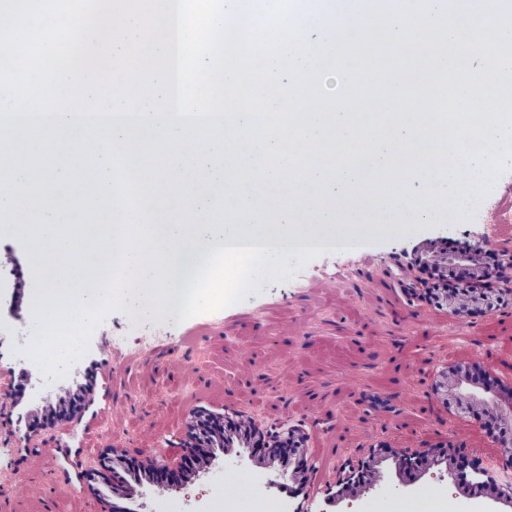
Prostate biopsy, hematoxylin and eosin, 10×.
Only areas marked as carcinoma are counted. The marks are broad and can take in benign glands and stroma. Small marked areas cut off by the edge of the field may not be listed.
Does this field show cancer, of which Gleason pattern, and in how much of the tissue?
Benign prostatic tissue; no carcinoma.